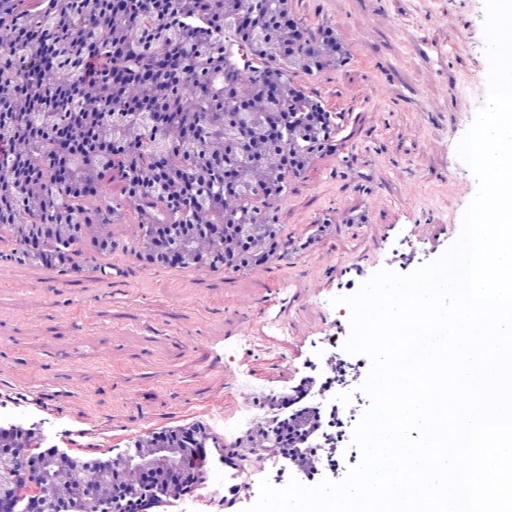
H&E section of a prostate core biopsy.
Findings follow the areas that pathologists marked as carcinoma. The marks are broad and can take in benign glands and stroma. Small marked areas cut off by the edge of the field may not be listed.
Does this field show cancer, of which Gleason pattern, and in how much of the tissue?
Yes: adenocarcinoma, Gleason pattern 4.
Pattern 4 in about 40% of the tissue.
There is a cribriform component.